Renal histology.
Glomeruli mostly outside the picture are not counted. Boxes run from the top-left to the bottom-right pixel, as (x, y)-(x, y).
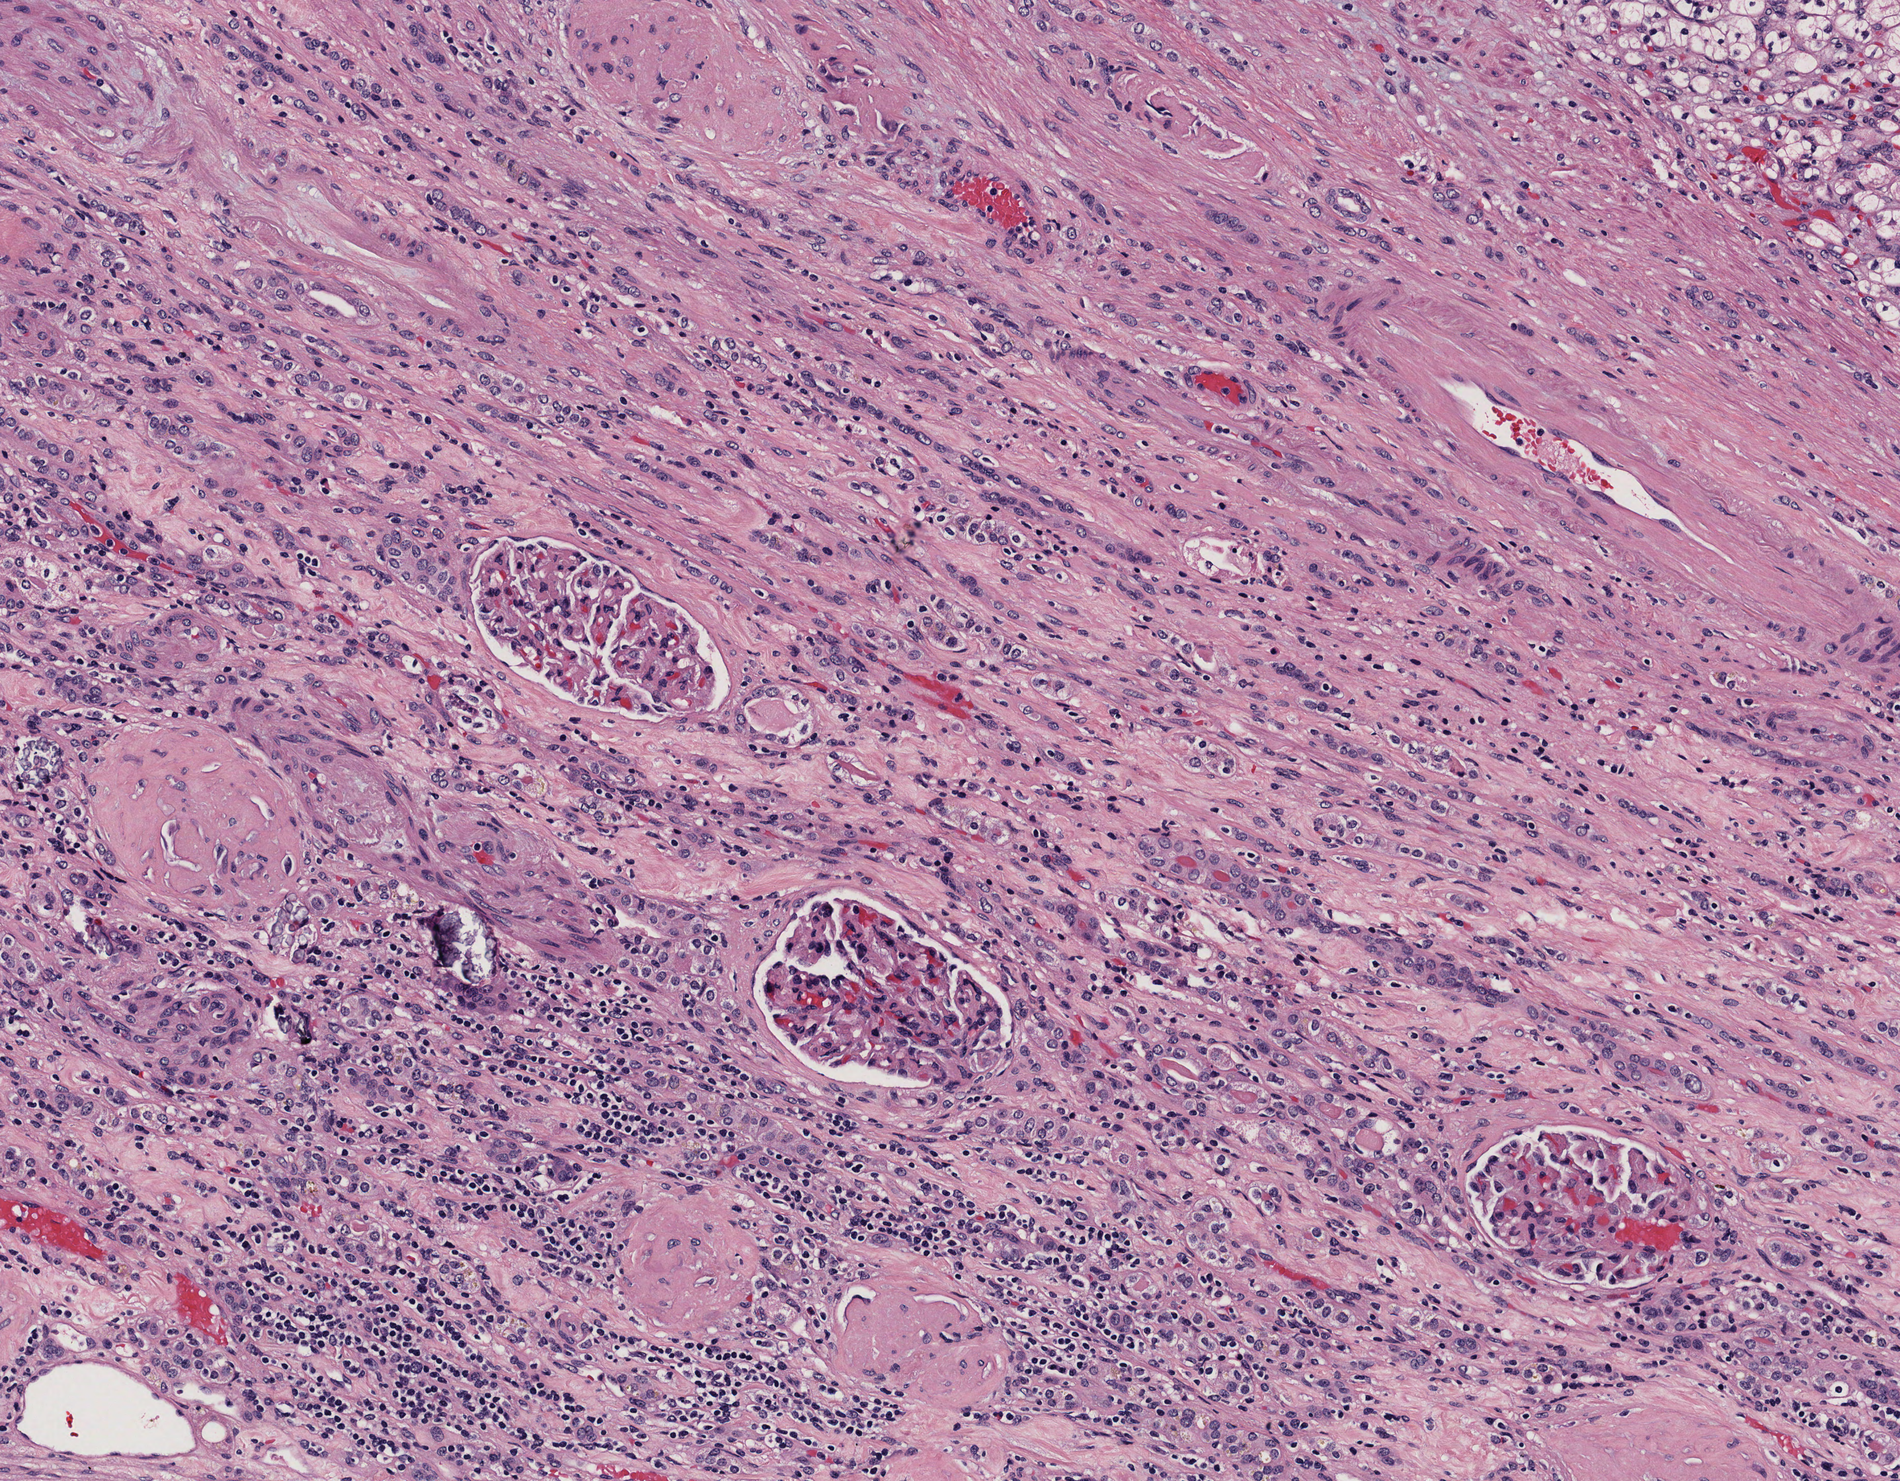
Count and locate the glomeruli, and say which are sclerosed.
7 glomeruli: 3 non-sclerosed and 4 sclerotic.
Non-sclerosed:
- (465, 534)-(736, 728)
- (751, 884)-(1018, 1094)
- (1459, 1120)-(1724, 1297)
Sclerotic:
- (95, 722)-(304, 920)
- (619, 1188)-(764, 1331)
- (831, 1269)-(1010, 1410)
- (1539, 1385)-(1798, 1480) (cut by the edge)